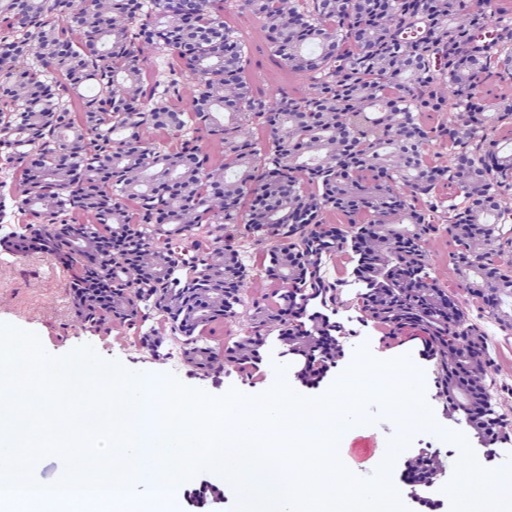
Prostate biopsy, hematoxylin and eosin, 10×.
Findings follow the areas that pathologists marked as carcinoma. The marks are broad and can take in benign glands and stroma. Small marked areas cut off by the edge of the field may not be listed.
Diagnosis: adenocarcinoma of the prostate
Gleason pattern 4: nearly all of the tissue
No cribriform glands.